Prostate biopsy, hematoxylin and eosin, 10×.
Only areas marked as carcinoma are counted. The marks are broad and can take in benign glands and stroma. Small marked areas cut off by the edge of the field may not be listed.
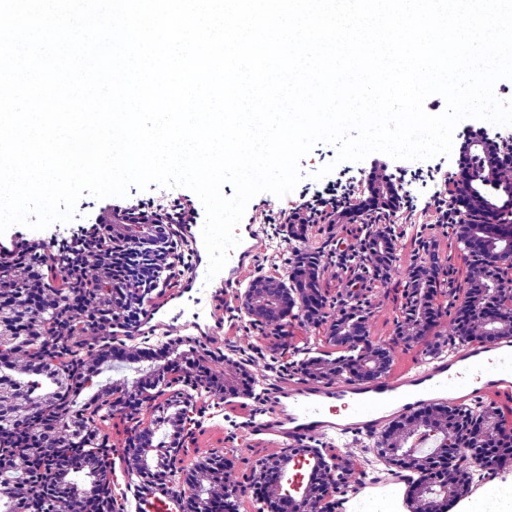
Adenocarcinoma of the prostate, Gleason pattern 4 in about 20% of the tissue.
No cribriform glands.